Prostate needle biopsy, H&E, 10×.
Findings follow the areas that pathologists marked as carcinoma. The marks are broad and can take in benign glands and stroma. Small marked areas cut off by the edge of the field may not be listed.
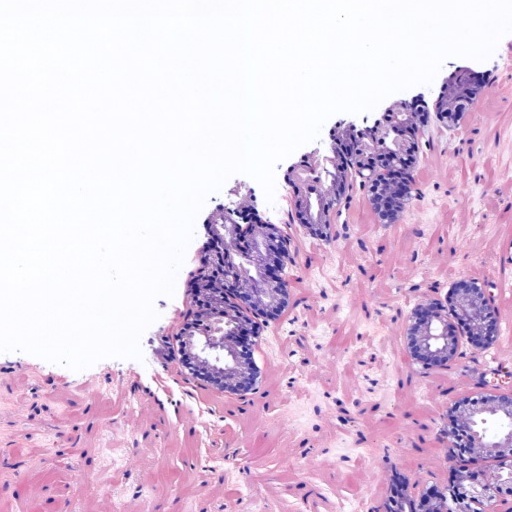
Adenocarcinoma of the prostate, Gleason pattern 3 in about 50% of the tissue.